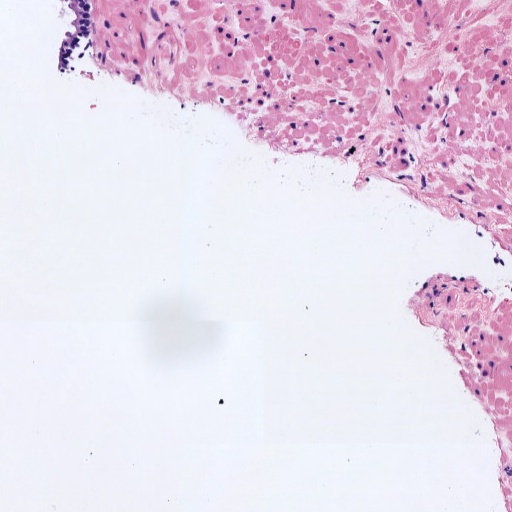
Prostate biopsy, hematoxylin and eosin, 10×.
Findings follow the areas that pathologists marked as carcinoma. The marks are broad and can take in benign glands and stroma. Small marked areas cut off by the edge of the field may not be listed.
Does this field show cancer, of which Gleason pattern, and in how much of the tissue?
Benign prostatic tissue; no carcinoma.